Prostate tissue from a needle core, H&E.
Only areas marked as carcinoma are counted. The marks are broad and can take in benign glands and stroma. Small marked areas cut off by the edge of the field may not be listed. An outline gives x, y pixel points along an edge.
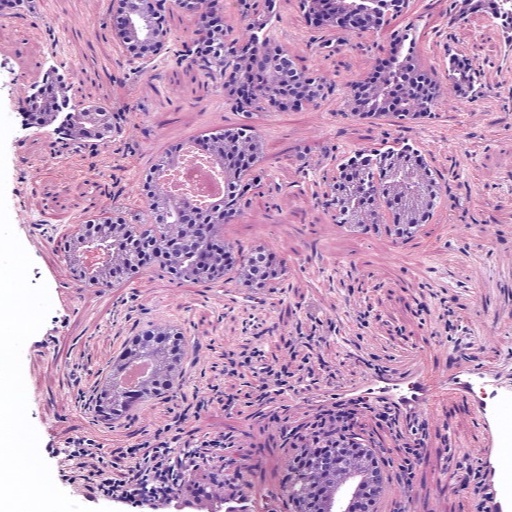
Adenocarcinoma, Gleason pattern 4 in about 45% of the tissue.
Pattern 4:
0,0 16,137 98,305 144,269 269,290 327,223 420,237 444,196 420,131 511,38 511,0